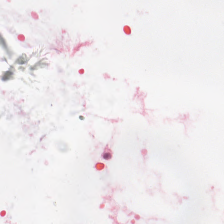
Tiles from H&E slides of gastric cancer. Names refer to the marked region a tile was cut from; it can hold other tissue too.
Tissue type: mucin.
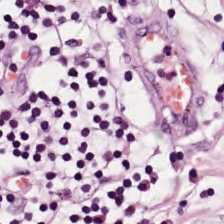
Tissue type: lymphocyte aggregate.
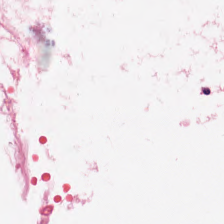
Tissue type: mucin.
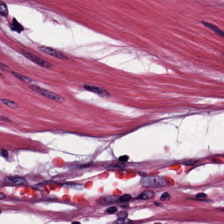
Tissue type: smooth muscle.
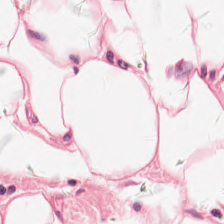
Tissue type: adipose tissue.
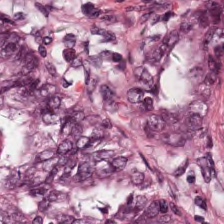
Tissue type: tumor epithelium.
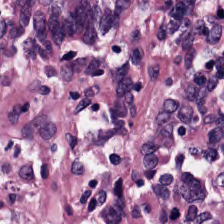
Tissue type: tumor epithelium.
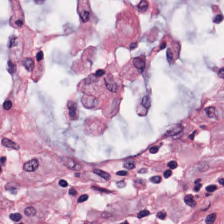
Tissue type: mucin.